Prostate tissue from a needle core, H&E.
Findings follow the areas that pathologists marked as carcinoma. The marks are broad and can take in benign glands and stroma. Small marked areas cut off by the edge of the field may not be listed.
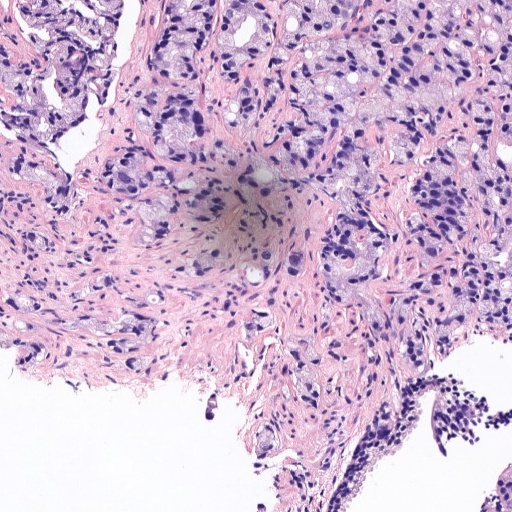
Diagnosis: adenocarcinoma
Gleason pattern 4: about 30% of the tissue
No cribriform glands.